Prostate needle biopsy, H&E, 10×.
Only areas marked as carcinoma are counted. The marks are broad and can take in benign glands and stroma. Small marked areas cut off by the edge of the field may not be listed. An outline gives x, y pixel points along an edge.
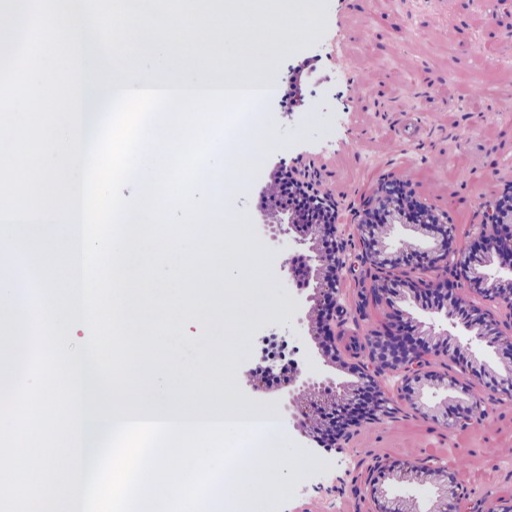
Benign prostatic tissue; no carcinoma.